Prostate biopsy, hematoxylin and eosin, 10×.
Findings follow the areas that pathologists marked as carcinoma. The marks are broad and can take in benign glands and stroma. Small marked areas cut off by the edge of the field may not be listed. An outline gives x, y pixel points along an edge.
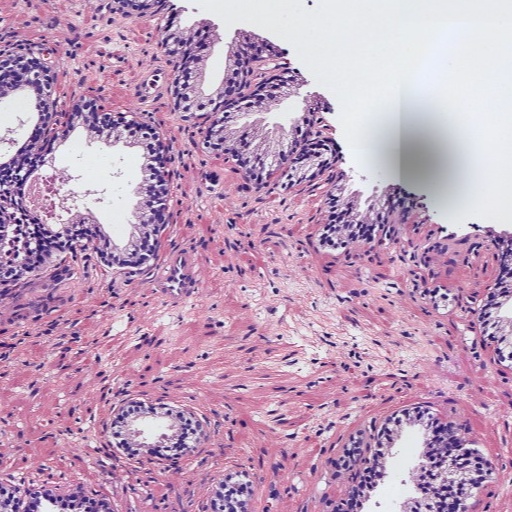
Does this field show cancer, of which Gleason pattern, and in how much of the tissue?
No carcinoma. Benign prostate.